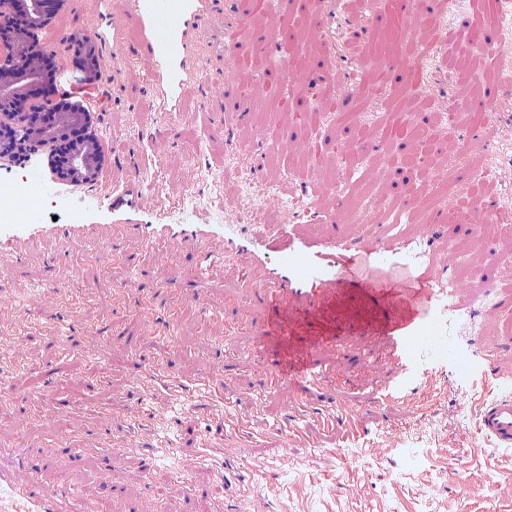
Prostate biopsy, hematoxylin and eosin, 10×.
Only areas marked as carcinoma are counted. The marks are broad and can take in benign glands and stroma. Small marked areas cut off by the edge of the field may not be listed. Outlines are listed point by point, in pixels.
Prostatic adenocarcinoma, Gleason pattern 3 in under 5% of the tissue.
Pattern 3:
0,0 0,167 24,154 47,154 55,161 53,175 71,183 82,180 93,170 94,156 88,139 91,127 83,112 71,102 52,105 39,115 33,110 45,96 87,84 93,73 84,39 66,31 28,55 32,30 25,28 42,22 60,0